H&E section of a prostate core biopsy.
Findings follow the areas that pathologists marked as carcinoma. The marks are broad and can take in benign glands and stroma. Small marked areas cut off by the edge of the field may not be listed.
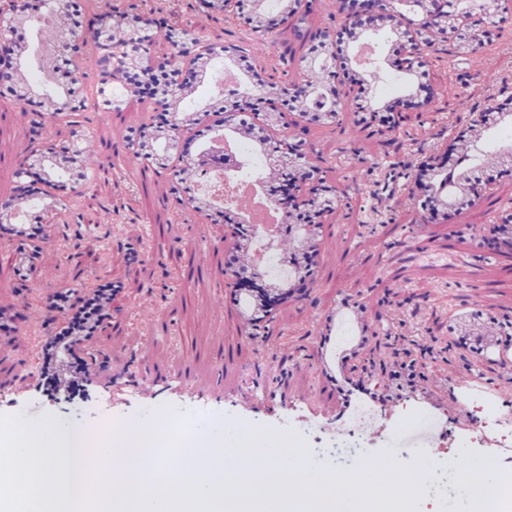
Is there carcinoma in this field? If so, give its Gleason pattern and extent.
Yes: adenocarcinoma, Gleason pattern 4.
Pattern 4 in about 70% of the tissue.